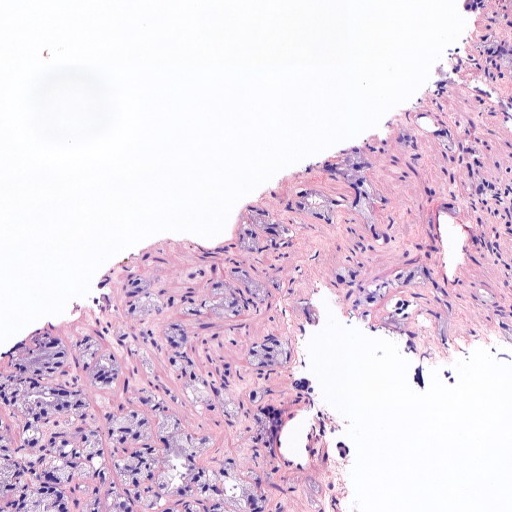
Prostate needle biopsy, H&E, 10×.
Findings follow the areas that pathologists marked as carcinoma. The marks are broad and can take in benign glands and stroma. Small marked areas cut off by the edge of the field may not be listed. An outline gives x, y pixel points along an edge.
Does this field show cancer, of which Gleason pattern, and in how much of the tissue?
Yes: adenocarcinoma of the prostate, Gleason pattern 5.
Pattern 5 in about 15% of the tissue.
Pattern 5:
11,348 0,372 0,511 159,508 158,436 148,414 129,407 110,418 78,398 53,330